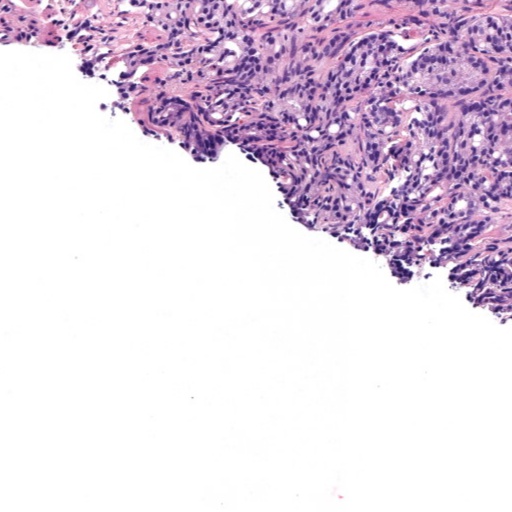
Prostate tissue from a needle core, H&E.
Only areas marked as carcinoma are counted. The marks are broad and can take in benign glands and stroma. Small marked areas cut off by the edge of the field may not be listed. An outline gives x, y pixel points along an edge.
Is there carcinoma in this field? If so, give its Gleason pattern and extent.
Yes: prostatic adenocarcinoma, Gleason pattern 4.
Pattern 4 in about 35% of the tissue.
No cribriform glands.
Pattern 4:
228,0 232,37 262,53 263,83 309,72 325,120 385,95 422,97 440,118 455,195 511,202 511,0